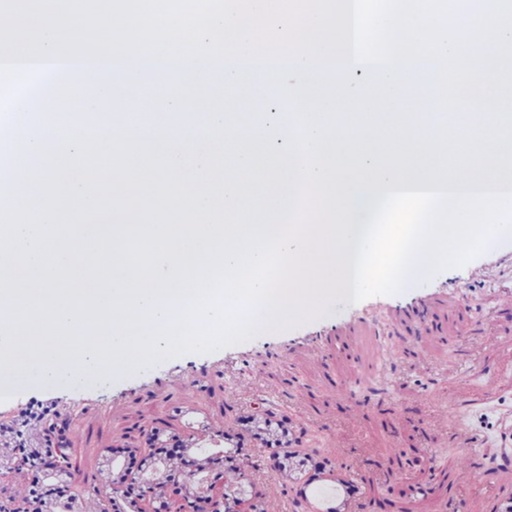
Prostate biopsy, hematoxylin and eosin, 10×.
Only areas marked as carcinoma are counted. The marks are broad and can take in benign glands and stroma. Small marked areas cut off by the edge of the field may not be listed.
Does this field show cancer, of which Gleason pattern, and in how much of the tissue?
Yes: adenocarcinoma, Gleason pattern 4.
Pattern 4 in about 40% of the tissue.